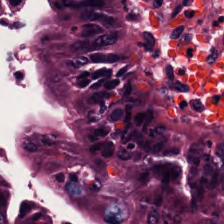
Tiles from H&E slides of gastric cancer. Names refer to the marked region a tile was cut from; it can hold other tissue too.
Tissue class: tumor epithelium.
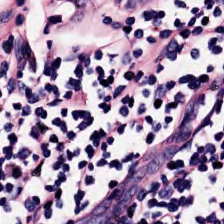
Tissue class: lymphocyte aggregate.
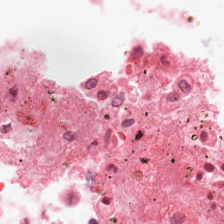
Tissue class: debris.
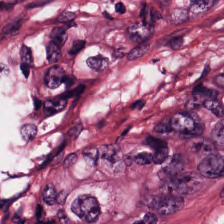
Tissue class: tumor epithelium.